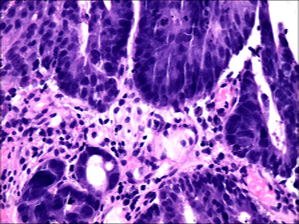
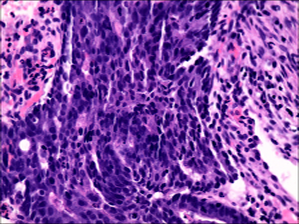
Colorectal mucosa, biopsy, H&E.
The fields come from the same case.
Impression: adenocarcinoma.